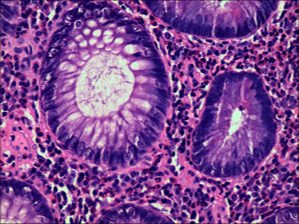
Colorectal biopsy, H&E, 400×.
This is low-grade intraepithelial neoplasia.